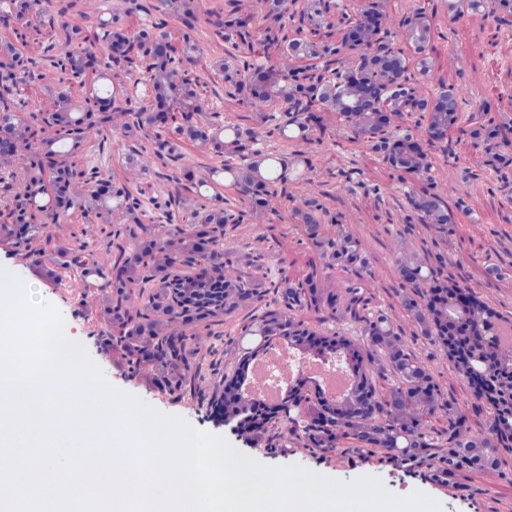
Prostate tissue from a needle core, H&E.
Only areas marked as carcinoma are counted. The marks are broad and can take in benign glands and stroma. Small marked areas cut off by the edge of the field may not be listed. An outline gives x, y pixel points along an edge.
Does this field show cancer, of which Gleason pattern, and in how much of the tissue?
Yes: adenocarcinoma of the prostate, Gleason pattern 4.
Pattern 4 in about 85% of the tissue.
Cribriform pattern: absent.
Pattern 4:
0,0 0,252 119,252 257,335 444,511 511,511 511,0